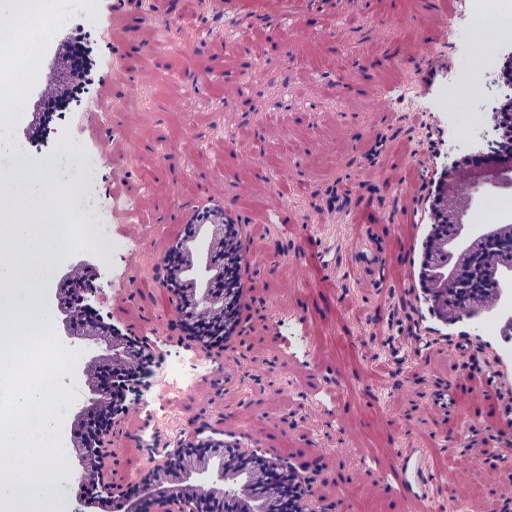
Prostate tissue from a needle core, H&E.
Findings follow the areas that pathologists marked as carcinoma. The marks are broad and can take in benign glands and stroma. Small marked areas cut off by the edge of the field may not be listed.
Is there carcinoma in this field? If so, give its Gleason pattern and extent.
No carcinoma. Benign prostate.